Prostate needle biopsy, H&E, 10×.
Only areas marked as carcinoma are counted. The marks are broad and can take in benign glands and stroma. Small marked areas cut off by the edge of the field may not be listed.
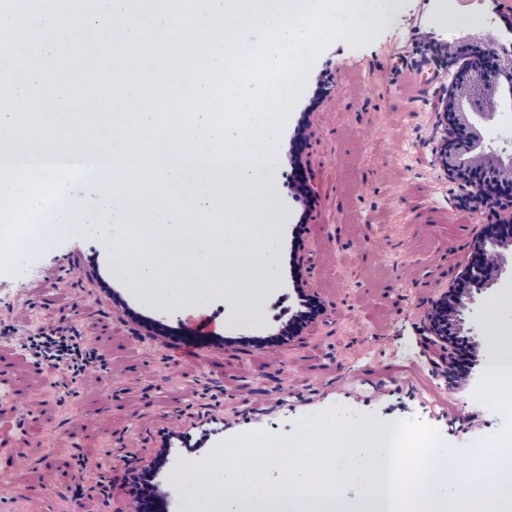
Benign prostatic tissue; no carcinoma.